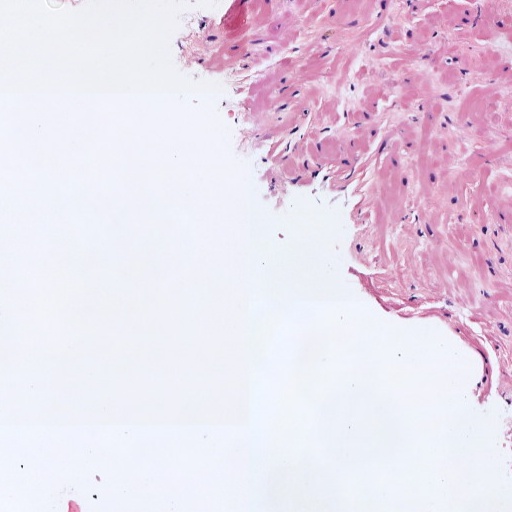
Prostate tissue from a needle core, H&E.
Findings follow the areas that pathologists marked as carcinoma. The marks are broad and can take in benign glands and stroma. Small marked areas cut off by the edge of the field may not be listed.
No carcinoma. Benign prostate.